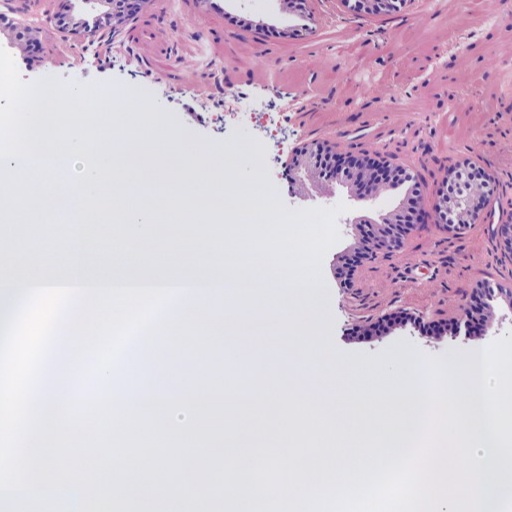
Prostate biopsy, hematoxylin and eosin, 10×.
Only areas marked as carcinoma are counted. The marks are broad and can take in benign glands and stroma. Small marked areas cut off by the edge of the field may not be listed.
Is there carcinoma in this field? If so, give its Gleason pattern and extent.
Benign prostatic tissue; no carcinoma.